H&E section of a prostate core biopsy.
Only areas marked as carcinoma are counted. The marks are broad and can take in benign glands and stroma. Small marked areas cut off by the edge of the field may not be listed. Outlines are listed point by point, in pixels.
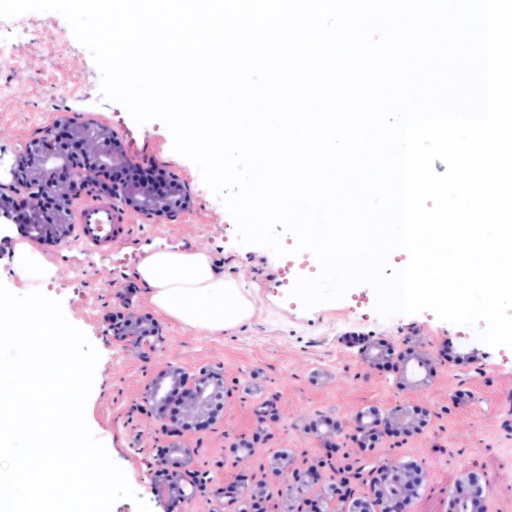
Prostatic adenocarcinoma, Gleason pattern 4 in about 50% of the tissue.
No cribriform glands.
Pattern 4:
0,194 1,215 23,237 43,247 73,236 72,203 91,186 111,192 136,215 155,220 184,218 193,207 193,187 184,171 137,165 114,128 91,117 40,122 23,140 9,171 9,182 20,196
501,493 481,464 439,488 417,443 471,375 365,325 348,325 336,352 343,375 363,389 350,417 328,402 296,417 284,377 200,355 165,362 133,407 138,459 170,511 501,511